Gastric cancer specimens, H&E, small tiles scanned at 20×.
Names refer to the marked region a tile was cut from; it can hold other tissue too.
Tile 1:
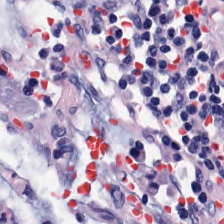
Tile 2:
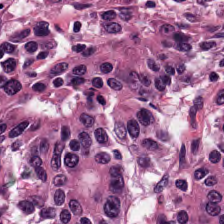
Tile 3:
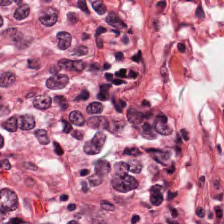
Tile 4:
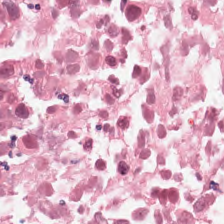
Tile 1: lymphocyte aggregate.
Tile 2: tumor epithelium.
Tile 3: tumor epithelium.
Tile 4: debris.